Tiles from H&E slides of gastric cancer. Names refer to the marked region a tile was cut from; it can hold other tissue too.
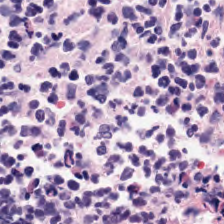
Tissue type: lymphocyte aggregate.
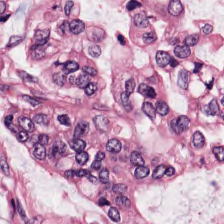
Tissue type: tumor epithelium.
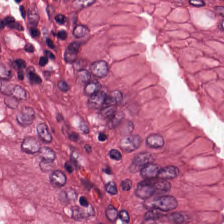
Tissue type: normal gastric mucosa.
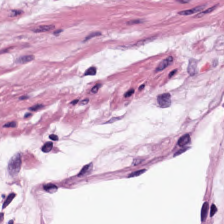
Tissue type: smooth muscle.
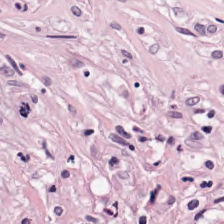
Tissue type: stroma.
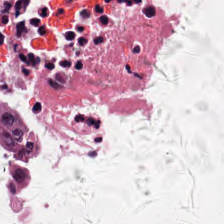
Tissue type: debris.
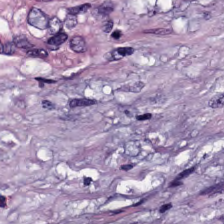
Tissue type: mucin.
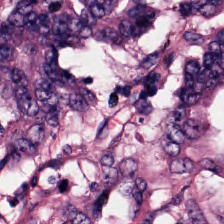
Tissue type: tumor epithelium.